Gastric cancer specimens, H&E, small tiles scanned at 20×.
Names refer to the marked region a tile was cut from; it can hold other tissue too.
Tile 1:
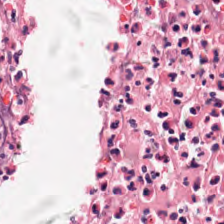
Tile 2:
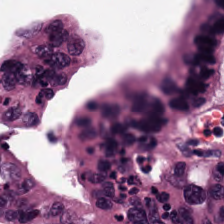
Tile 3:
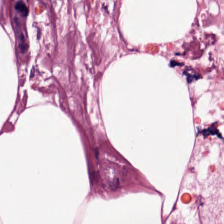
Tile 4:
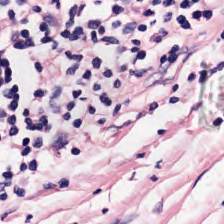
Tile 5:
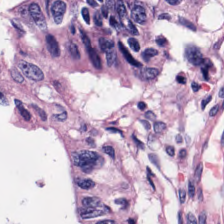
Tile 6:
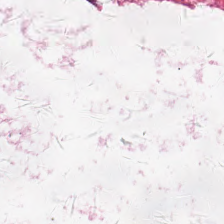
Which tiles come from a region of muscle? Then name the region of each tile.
None of them.
Tile 1: debris.
Tile 2: tumor epithelium.
Tile 3: adipose tissue.
Tile 4: lymphocyte aggregate.
Tile 5: tumor epithelium.
Tile 6: mucus.